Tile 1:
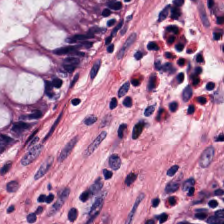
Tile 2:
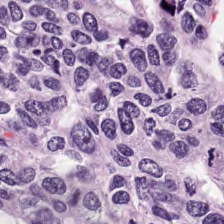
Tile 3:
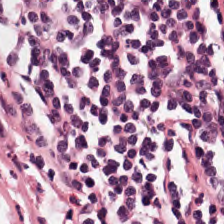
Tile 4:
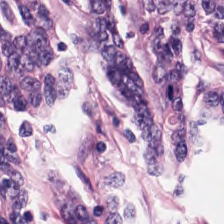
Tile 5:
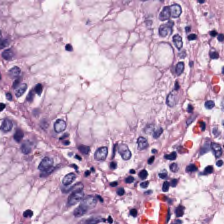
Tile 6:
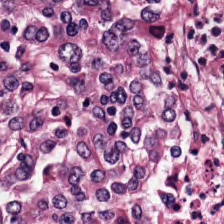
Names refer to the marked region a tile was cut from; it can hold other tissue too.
H&E tiles of stomach tissue.
Tile 1: normal mucosa.
Tile 2: tumor epithelium.
Tile 3: lymphocyte aggregate.
Tile 4: tumor epithelium.
Tile 5: normal mucosa.
Tile 6: tumor epithelium.